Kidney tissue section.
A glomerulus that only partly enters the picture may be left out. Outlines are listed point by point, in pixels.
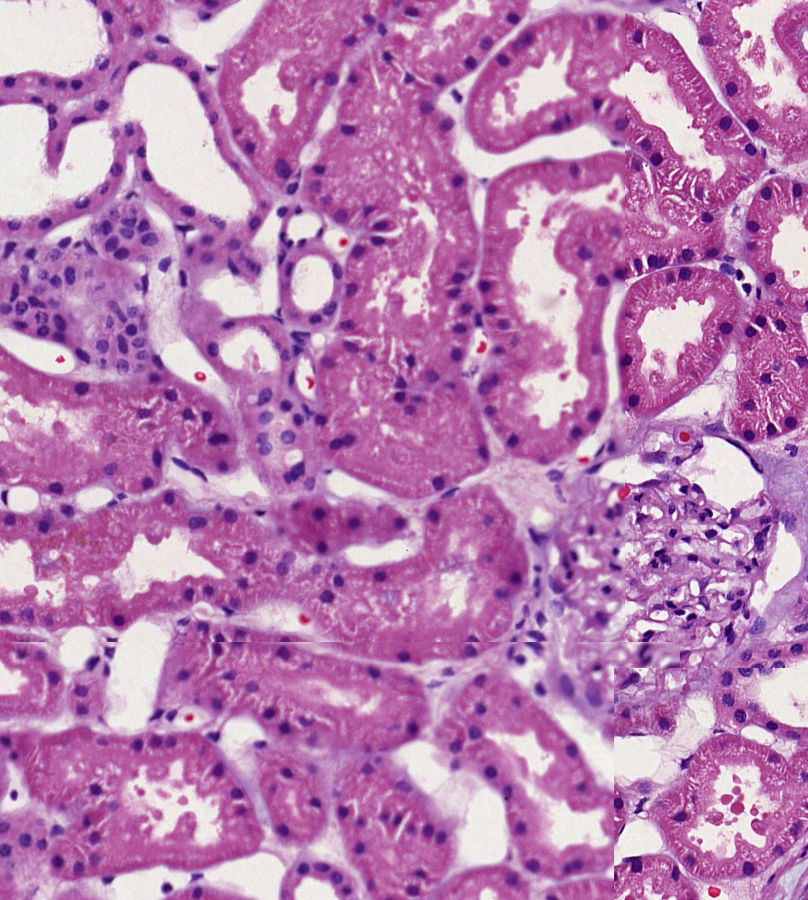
One non-sclerosed glomerulus.
Non-sclerosed:
- 683,435 576,480 525,581 528,694 631,742 739,700 798,601 795,489